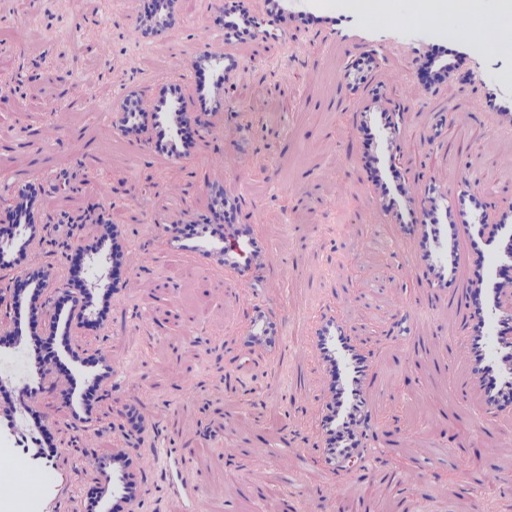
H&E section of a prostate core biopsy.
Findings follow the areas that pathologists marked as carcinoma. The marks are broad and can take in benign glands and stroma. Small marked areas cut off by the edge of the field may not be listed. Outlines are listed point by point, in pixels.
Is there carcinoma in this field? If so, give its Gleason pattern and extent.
No carcinoma. Benign prostate.